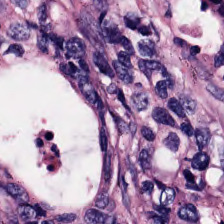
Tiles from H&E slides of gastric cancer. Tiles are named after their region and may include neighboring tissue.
Tissue type: tumor epithelium.
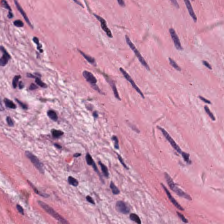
Tissue type: smooth muscle.
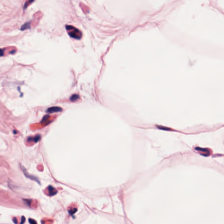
Tissue type: adipose tissue.
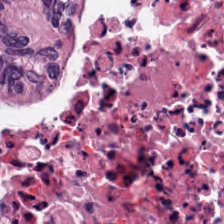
Tissue type: debris.